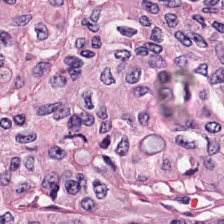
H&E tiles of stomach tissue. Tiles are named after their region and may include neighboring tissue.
Tissue type: tumor epithelium.